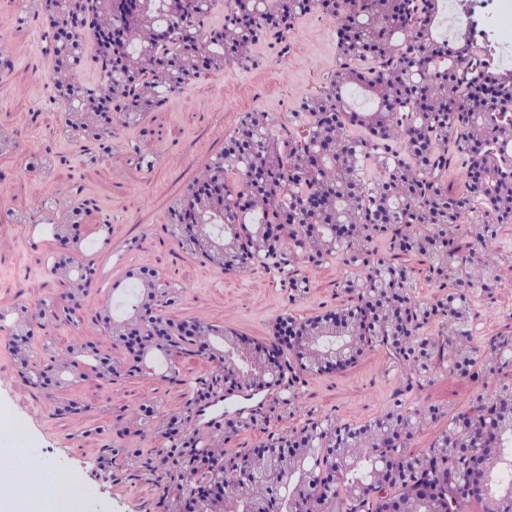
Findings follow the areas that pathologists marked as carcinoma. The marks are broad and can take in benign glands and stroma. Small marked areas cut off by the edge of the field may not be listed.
H&E section of a prostate core biopsy.
Diagnosis: adenocarcinoma
Gleason pattern 4: about 80% of the tissue